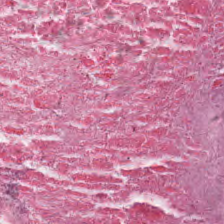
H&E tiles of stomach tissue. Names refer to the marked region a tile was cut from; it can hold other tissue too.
Region of debris.
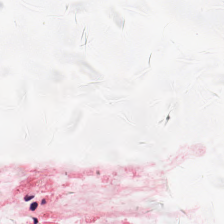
Region of mucus.
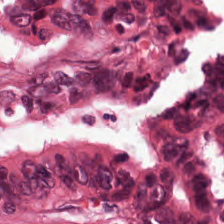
Region of tumor epithelium.
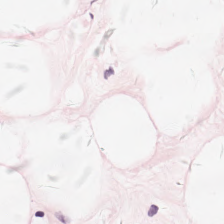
Region of adipose tissue.
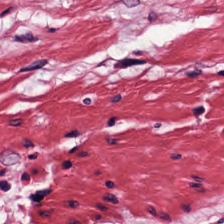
Region of muscle.
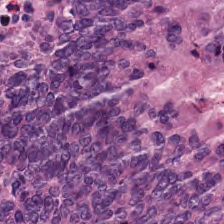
Region of tumor epithelium.